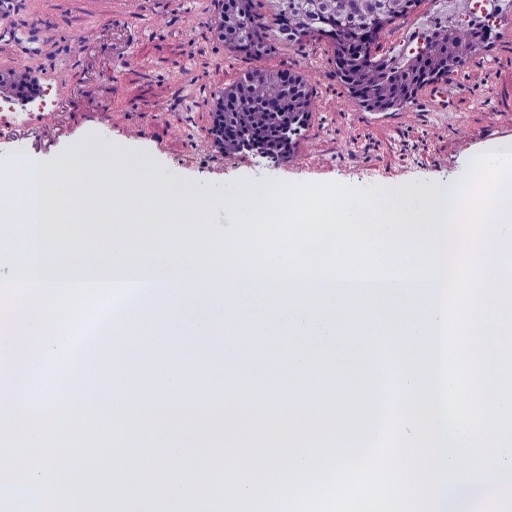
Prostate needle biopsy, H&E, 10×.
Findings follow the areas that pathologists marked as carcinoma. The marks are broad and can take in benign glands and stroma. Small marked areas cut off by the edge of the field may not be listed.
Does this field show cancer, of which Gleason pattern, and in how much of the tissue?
Yes: adenocarcinoma of the prostate, Gleason pattern 5.
Pattern 5 in about 40% of the tissue.